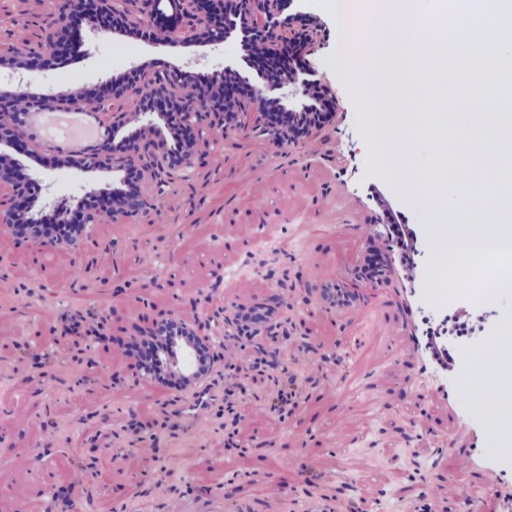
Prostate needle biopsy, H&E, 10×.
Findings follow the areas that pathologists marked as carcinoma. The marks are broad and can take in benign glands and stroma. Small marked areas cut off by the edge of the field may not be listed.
Benign prostatic tissue; no carcinoma.